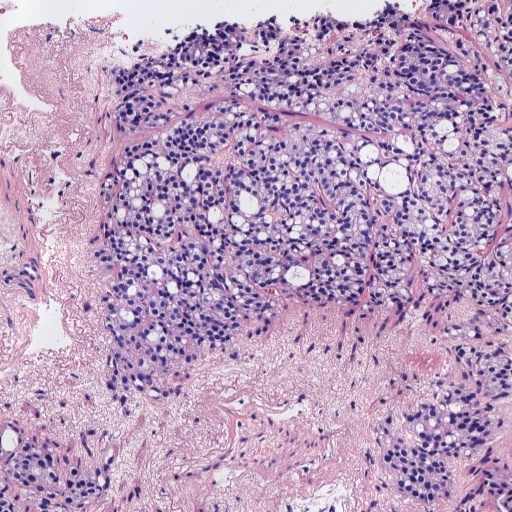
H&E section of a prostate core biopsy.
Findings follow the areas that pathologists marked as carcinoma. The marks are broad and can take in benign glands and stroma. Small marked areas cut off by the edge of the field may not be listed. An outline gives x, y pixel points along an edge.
Prostatic adenocarcinoma, Gleason pattern 4 in about 65% of the tissue.
Cribriform pattern: absent.
Pattern 4:
0,402 0,511 98,511 108,503 112,466 104,466 98,453 78,441 29,424 14,402
511,0 361,29 215,24 130,67 88,213 84,417 150,414 273,348 439,356 454,379 412,421 388,511 511,511